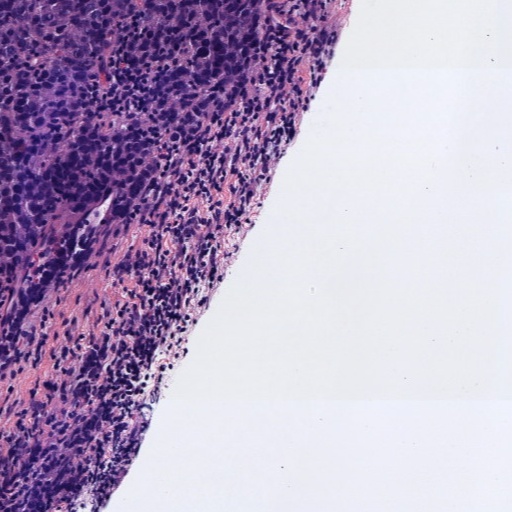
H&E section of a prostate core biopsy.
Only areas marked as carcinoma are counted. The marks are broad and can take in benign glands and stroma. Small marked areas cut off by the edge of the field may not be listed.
Prostatic adenocarcinoma, Gleason pattern 5 in about 40% of the tissue.